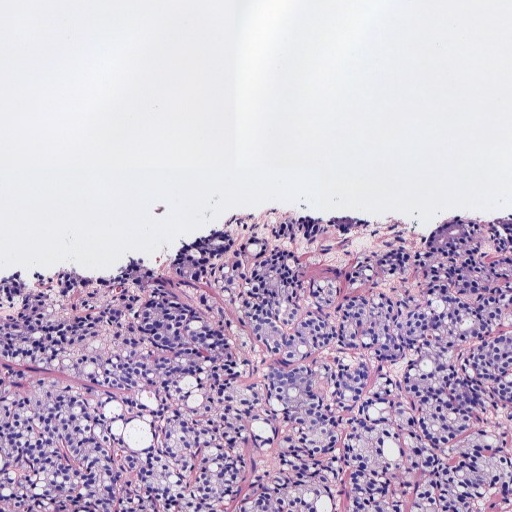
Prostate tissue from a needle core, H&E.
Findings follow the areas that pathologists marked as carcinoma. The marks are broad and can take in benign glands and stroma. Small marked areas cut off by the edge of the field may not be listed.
Adenocarcinoma of the prostate, Gleason pattern 4 in nearly all of the tissue.